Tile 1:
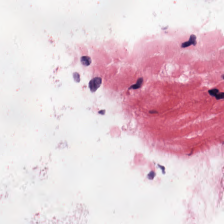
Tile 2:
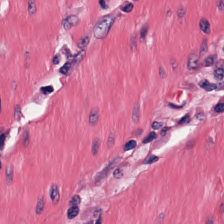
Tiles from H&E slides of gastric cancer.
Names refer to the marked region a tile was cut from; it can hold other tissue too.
Tile 1: mucus.
Tile 2: muscle.